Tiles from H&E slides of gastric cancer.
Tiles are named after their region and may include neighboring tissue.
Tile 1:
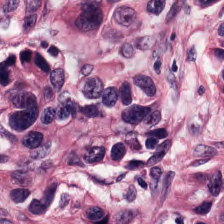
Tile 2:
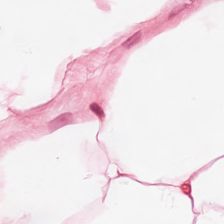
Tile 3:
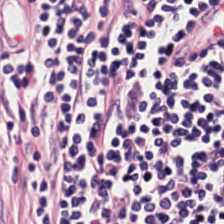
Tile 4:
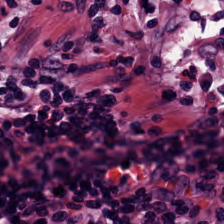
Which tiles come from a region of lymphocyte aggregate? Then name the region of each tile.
Tiles 3 and 4.
Tile 1: tumor epithelium.
Tile 2: adipose tissue.
Tile 3: lymphocyte aggregate.
Tile 4: lymphocyte aggregate.